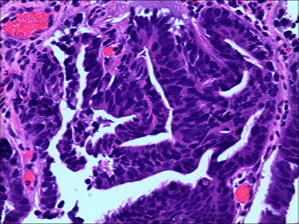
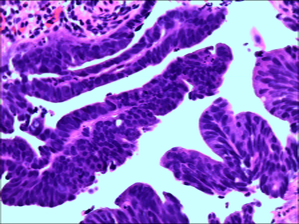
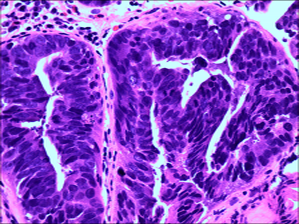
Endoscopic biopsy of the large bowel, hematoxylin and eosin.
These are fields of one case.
This is colorectal adenocarcinoma.